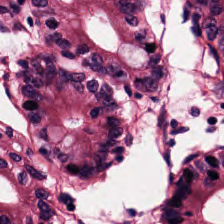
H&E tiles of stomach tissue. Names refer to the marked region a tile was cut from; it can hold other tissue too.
Tissue class: tumor epithelium.
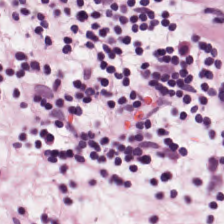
Tissue class: lymphocyte aggregate.
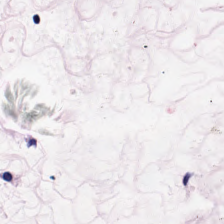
Tissue class: mucin.
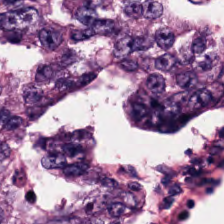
Tissue class: tumor epithelium.
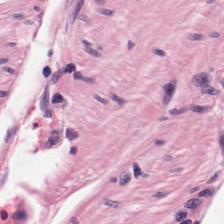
Tissue class: smooth muscle.
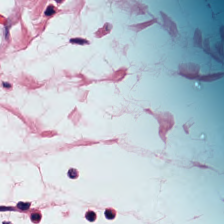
Tissue class: mucin.